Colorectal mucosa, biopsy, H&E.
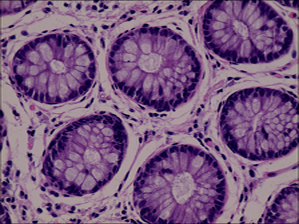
Findings: benign colorectal glands without dysplasia.